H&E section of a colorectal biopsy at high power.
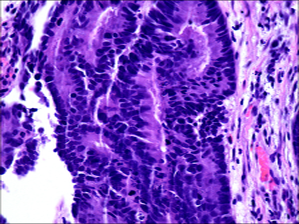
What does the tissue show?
Colorectal adenocarcinoma.